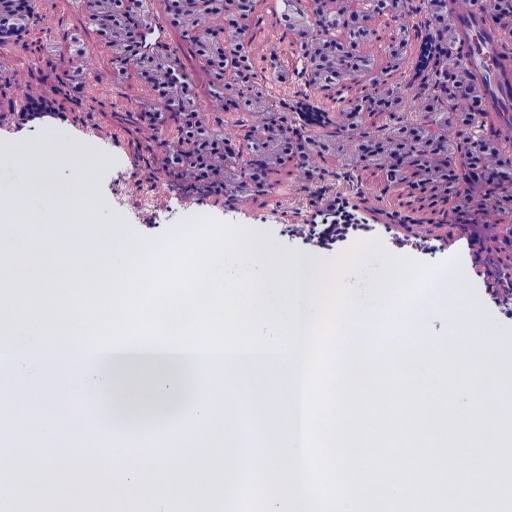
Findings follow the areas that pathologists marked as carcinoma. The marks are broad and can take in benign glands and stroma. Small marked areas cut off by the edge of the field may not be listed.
H&E section of a prostate core biopsy.
Adenocarcinoma, Gleason pattern 5 in about 90% of the tissue.